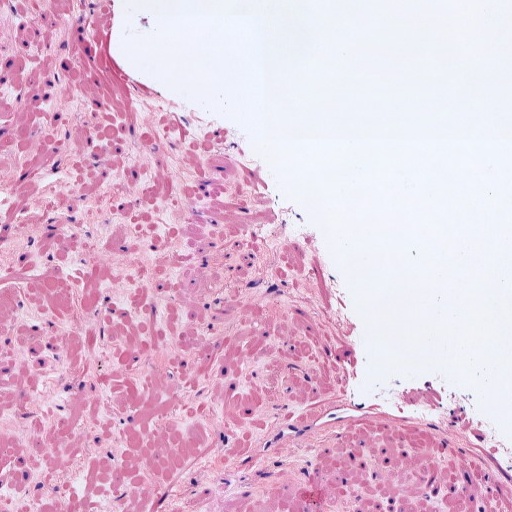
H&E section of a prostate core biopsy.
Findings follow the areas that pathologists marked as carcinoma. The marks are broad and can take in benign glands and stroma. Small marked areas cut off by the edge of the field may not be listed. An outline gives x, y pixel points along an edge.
Benign prostatic tissue; no carcinoma.